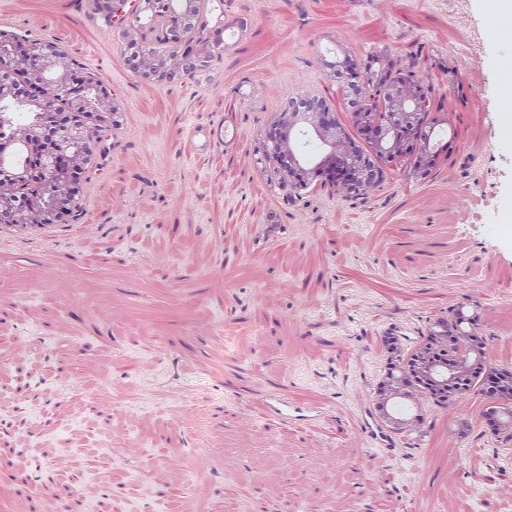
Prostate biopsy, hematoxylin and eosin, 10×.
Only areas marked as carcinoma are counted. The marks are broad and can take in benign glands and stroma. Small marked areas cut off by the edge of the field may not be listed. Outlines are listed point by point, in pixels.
Adenocarcinoma, Gleason pattern 4 in about 30% of the tissue.
There is a cribriform component.
Pattern 4:
0,28 0,226 32,231 86,207 81,187 96,149 123,132 126,112 108,82 66,48
82,1 86,24 109,33 121,73 134,84 181,86 212,78 229,91 221,117 192,123 181,148 183,156 231,158 242,144 256,151 250,177 271,205 254,216 244,254 281,239 287,209 325,187 339,206 370,208 370,192 387,187 390,173 420,189 443,175 453,143 465,136 459,136 459,115 434,69 399,38 336,48 327,26 318,28 304,46 312,89 276,105 279,96 258,75 233,74 233,64 264,32 264,7 256,1
478,296 459,296 446,317 430,319 415,342 401,353 406,320 398,319 385,329 383,376 371,406 374,423 381,430 425,445 440,424 439,408 457,405 471,393 506,396 509,402 482,407 475,414 451,415 446,422 447,431 464,440 481,425 489,425 500,445 511,441 511,370 493,361 497,350 494,339 486,332